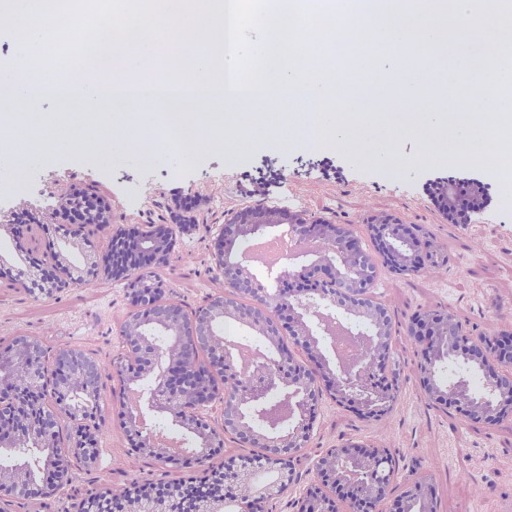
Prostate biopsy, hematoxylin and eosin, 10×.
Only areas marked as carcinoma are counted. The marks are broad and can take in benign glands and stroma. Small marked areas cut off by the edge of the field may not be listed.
Adenocarcinoma, Gleason pattern 3 in about 90% of the tissue.